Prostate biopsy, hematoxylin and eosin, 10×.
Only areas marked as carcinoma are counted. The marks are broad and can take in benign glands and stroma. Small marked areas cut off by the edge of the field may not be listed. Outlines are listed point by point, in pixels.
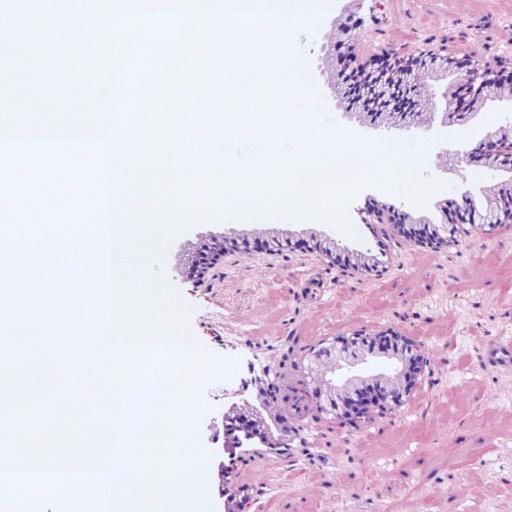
No carcinoma. Benign prostate.